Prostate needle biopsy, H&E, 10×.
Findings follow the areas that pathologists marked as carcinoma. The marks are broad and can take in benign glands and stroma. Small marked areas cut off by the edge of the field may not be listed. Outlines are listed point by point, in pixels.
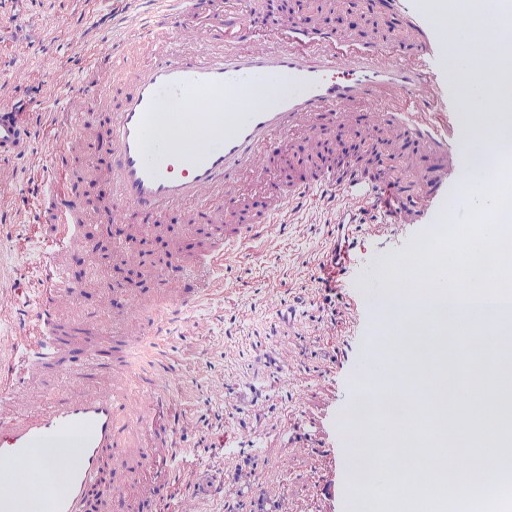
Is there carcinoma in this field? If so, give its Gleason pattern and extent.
Yes: prostatic adenocarcinoma, Gleason pattern 5.
Pattern 5 in under 5% of the tissue.
Pattern 5:
55,79 37,81 35,75 29,75 0,98 0,150 11,148 14,135 31,120 44,98 55,91